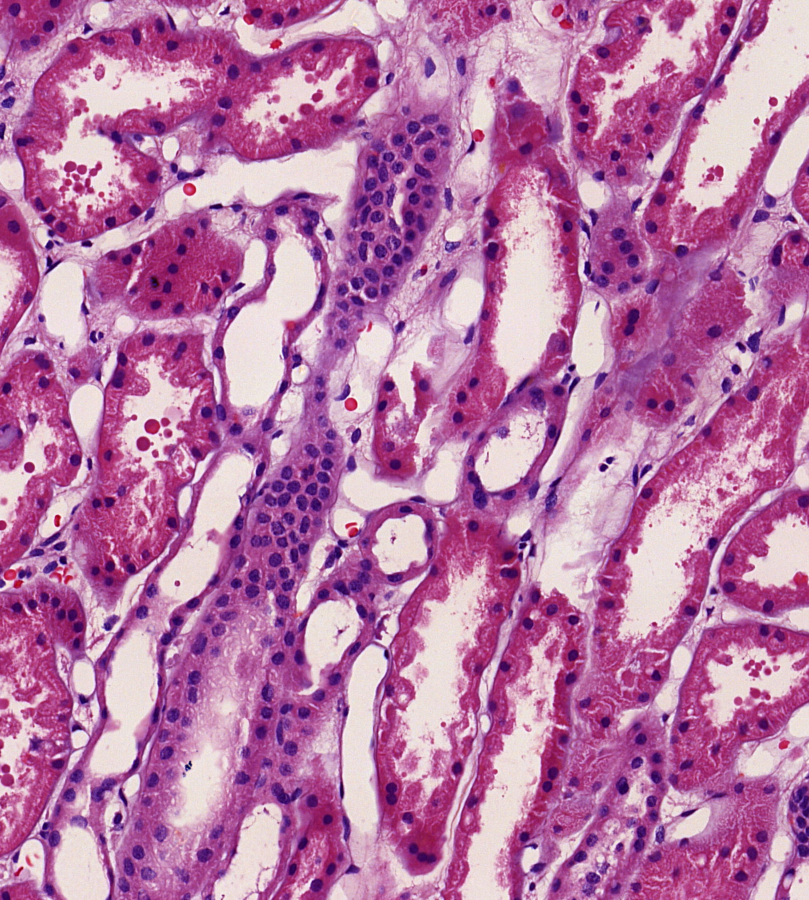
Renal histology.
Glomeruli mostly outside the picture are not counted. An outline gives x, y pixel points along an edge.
No glomeruli in this field.